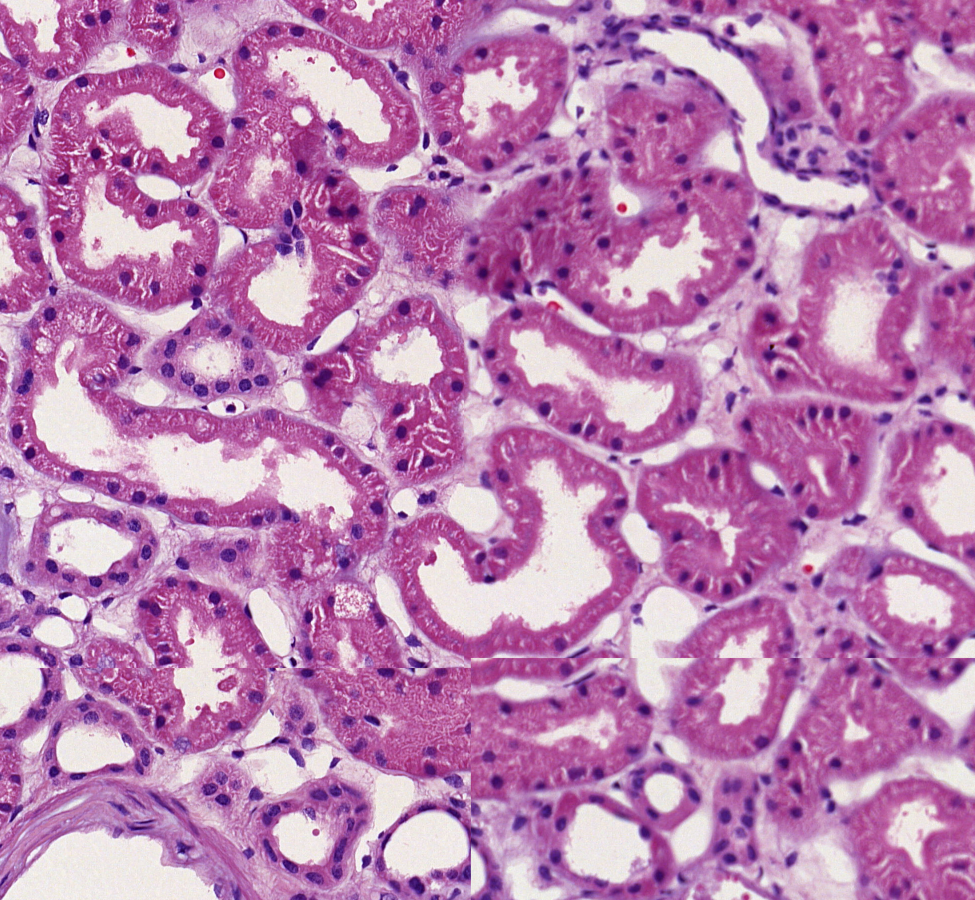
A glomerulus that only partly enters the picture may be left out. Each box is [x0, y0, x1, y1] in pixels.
Renal histology.
No whole glomerulus in this field.